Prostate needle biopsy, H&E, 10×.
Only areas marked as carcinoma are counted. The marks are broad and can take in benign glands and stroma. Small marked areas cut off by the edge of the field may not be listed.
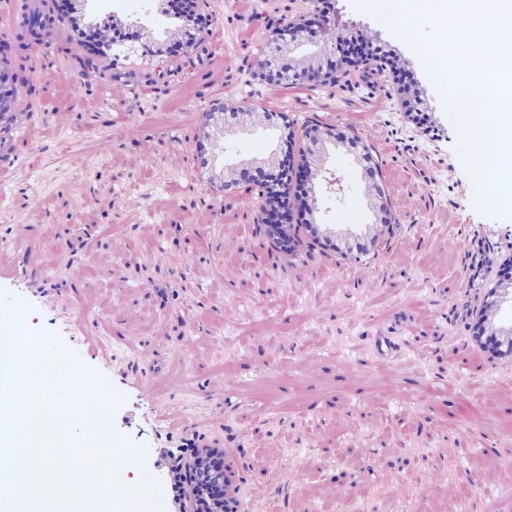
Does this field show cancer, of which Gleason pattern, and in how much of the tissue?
No carcinoma. Benign prostate.